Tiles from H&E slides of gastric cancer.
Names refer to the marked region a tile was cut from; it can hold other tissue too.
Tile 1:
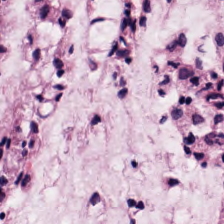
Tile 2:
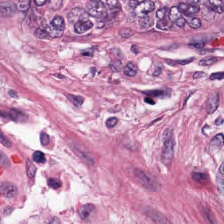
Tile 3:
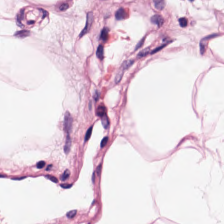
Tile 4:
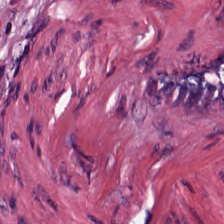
Tile 1: mucin.
Tile 2: stroma.
Tile 3: adipose tissue.
Tile 4: smooth muscle.